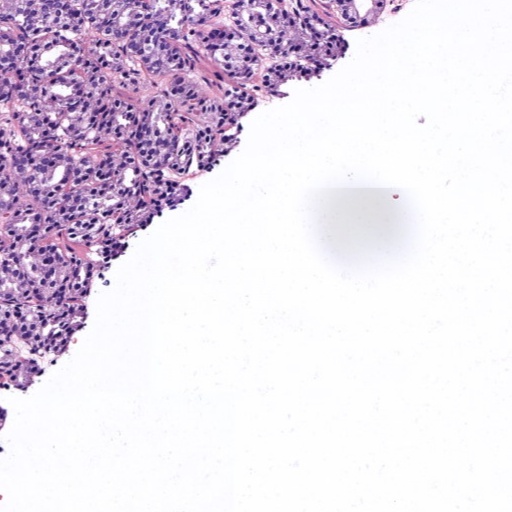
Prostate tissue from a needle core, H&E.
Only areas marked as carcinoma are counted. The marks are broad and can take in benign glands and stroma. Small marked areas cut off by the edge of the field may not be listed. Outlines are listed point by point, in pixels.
Adenocarcinoma, Gleason pattern 4 in about 90% of the tissue.
Cribriform pattern: absent.
Pattern 4:
0,393 115,230 311,50 402,0 0,0